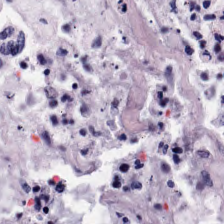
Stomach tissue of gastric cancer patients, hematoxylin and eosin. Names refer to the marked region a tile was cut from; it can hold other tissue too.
Tissue class: debris.
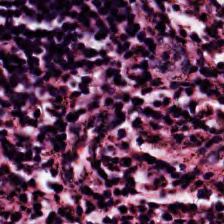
Tissue class: lymphocyte aggregate.
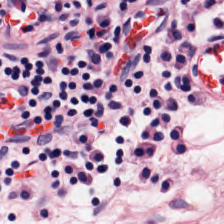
Tissue class: lymphocyte aggregate.
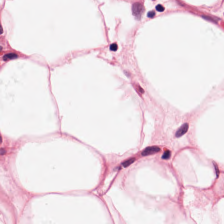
Tissue class: adipose tissue.
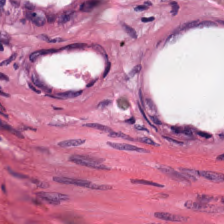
Tissue class: muscle.
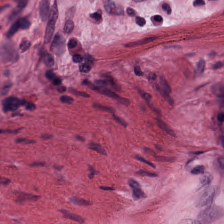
Tissue class: muscle.
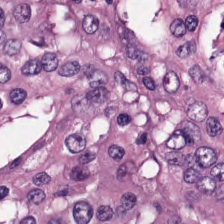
Tissue class: tumor epithelium.
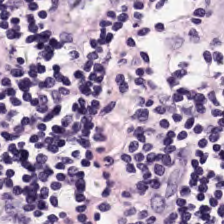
Tissue class: lymphocyte aggregate.